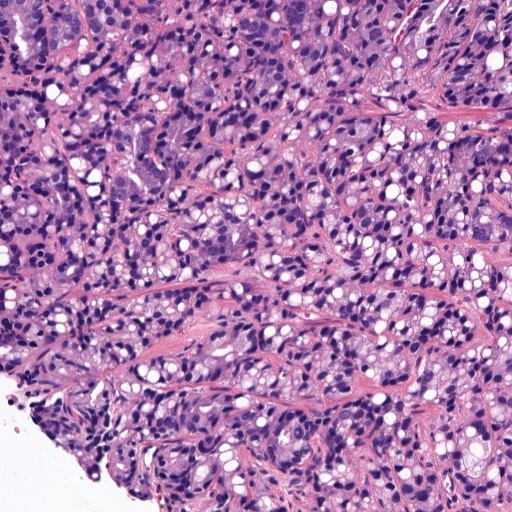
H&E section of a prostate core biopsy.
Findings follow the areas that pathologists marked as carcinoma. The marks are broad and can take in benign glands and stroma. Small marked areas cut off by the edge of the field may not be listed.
Diagnosis: adenocarcinoma
Gleason pattern 5: about 20% of the tissue